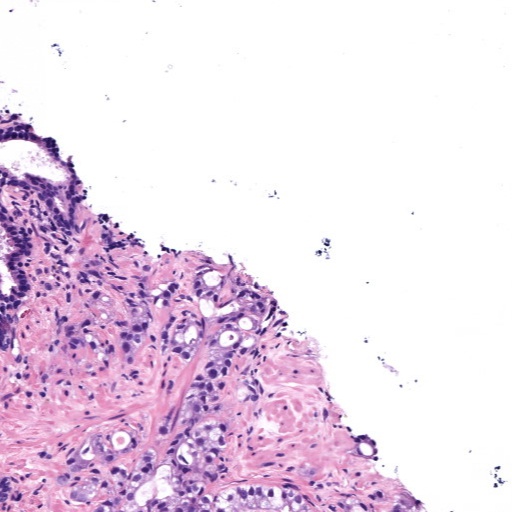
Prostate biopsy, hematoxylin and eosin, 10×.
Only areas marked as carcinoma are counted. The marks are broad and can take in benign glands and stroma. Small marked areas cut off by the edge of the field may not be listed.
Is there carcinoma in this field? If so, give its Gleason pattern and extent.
Yes: adenocarcinoma, Gleason patterns 4 and 3.
Pattern 4 in about 25% and pattern 3 in under 5% of the tissue.